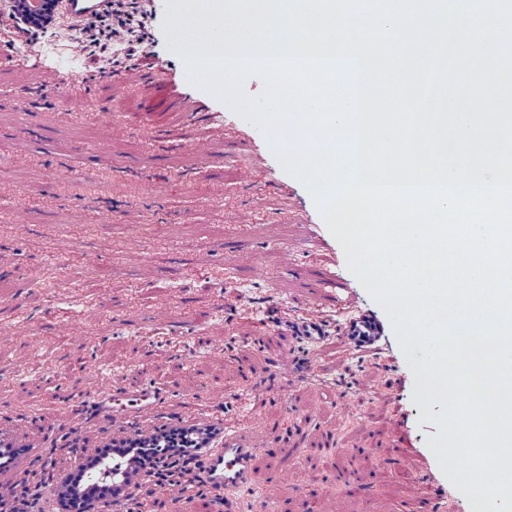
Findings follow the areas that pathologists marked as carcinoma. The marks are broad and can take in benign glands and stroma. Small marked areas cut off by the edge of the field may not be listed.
Prostate tissue from a needle core, H&E.
Benign prostatic tissue; no carcinoma.